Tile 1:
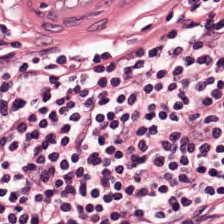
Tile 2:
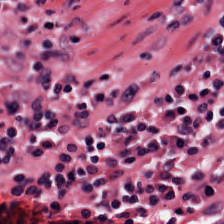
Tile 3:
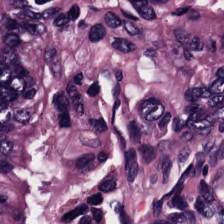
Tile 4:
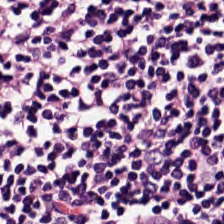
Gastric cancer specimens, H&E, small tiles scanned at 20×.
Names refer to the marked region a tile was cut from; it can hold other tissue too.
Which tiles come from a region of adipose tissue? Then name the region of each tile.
None of them.
Tile 1: lymphocyte aggregate.
Tile 2: lymphocyte aggregate.
Tile 3: tumor epithelium.
Tile 4: lymphocyte aggregate.